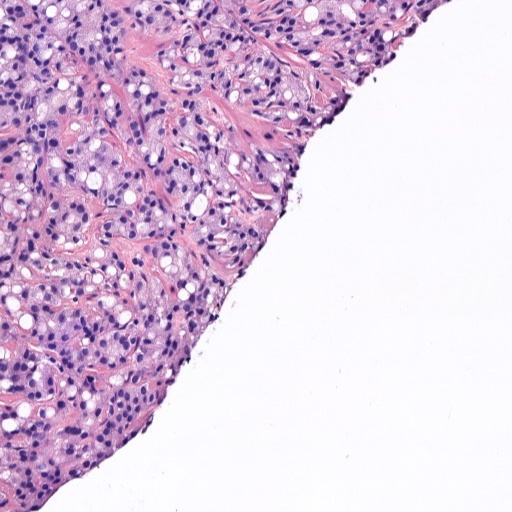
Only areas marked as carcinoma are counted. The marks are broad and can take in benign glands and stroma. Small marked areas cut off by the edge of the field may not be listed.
Prostate tissue from a needle core, H&E.
Diagnosis: prostatic adenocarcinoma
Gleason pattern 4: nearly all of the tissue